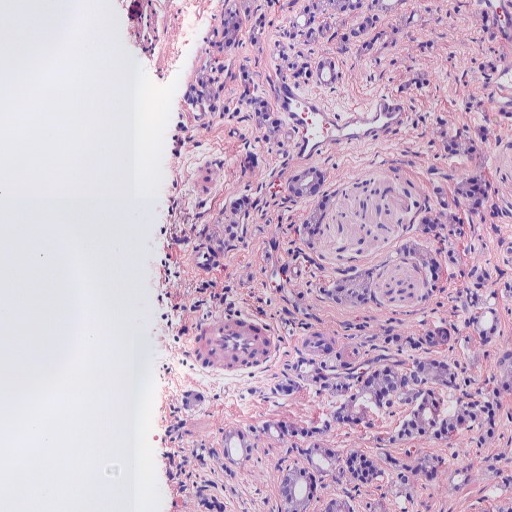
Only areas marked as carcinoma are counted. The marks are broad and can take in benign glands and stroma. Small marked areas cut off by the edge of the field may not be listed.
H&E section of a prostate core biopsy.
Diagnosis: adenocarcinoma of the prostate
Gleason pattern 5: about 80% of the tissue